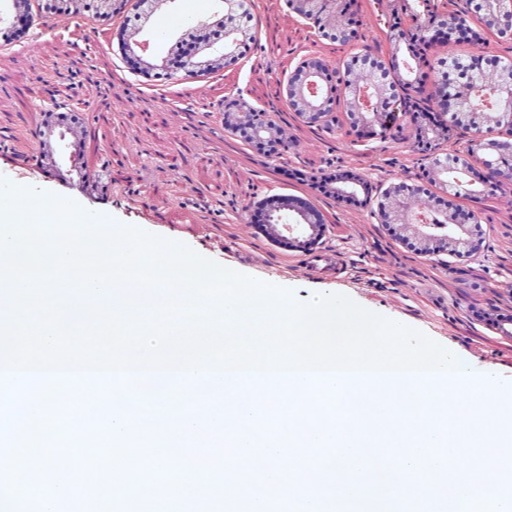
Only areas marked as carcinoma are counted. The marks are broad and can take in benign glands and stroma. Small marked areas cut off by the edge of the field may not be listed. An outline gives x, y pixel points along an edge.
Prostate needle biopsy, H&E, 10×.
Diagnosis: prostatic adenocarcinoma
Gleason pattern 3: about 30% of the tissue
Pattern 3:
(276, 67) (269, 92) (281, 123) (319, 145) (329, 165) (316, 179) (254, 188) (245, 199) (252, 239) (303, 258) (339, 247) (349, 223) (410, 266) (463, 274) (501, 263) (509, 197) (426, 104) (429, 62) (411, 34) (380, 32) (342, 54) (307, 48)